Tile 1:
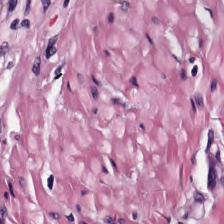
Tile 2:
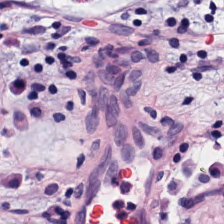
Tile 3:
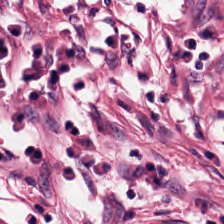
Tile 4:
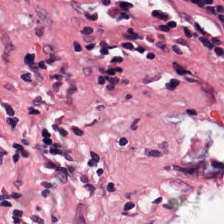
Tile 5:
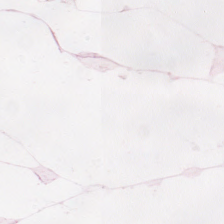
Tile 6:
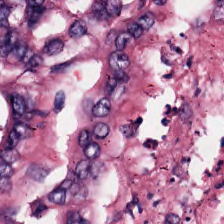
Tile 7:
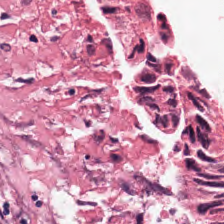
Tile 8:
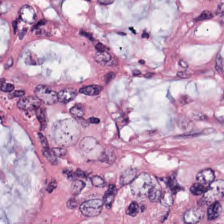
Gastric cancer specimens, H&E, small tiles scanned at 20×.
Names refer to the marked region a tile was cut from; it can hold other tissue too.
Tile 1: muscle.
Tile 2: stroma.
Tile 3: stroma.
Tile 4: stroma.
Tile 5: adipose tissue.
Tile 6: tumor epithelium.
Tile 7: debris.
Tile 8: tumor epithelium.